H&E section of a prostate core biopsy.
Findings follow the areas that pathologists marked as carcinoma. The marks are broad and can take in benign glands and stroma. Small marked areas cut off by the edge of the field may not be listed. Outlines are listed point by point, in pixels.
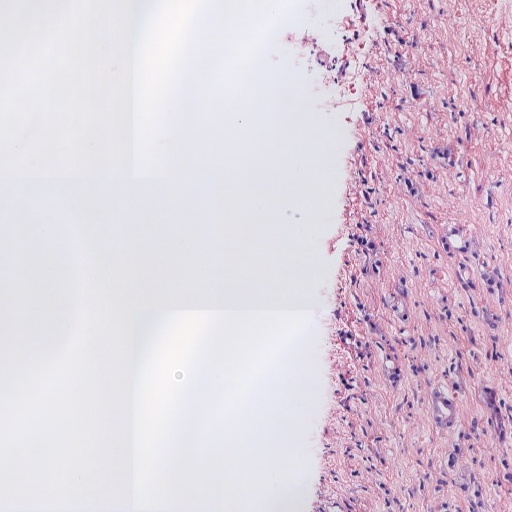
Adenocarcinoma, Gleason pattern 5 in about 60% of the tissue.
Pattern 5:
388,34 368,73 352,189 356,381 331,433 344,479 321,511 511,511 511,312 437,212 417,143 423,93